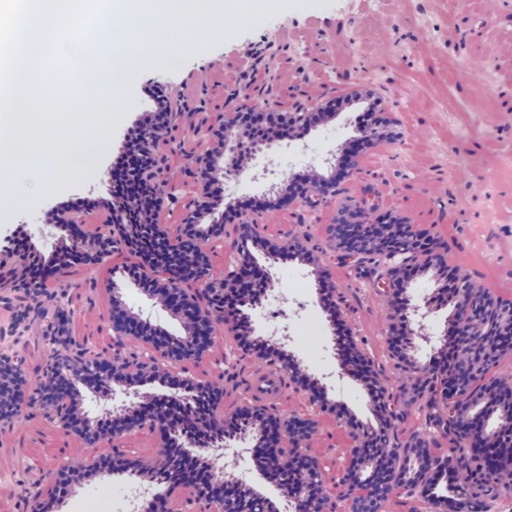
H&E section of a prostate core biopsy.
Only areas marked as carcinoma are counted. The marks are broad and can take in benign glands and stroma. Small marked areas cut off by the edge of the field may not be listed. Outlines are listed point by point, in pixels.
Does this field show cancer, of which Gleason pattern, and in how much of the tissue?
No carcinoma. Benign prostate.